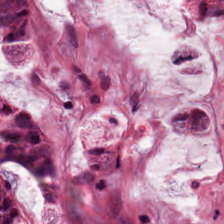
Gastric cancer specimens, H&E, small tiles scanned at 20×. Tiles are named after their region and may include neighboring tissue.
Region of tumor epithelium.
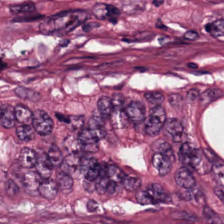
Region of tumor epithelium.
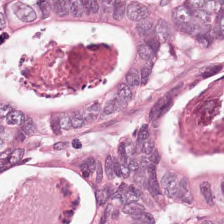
Region of tumor epithelium.
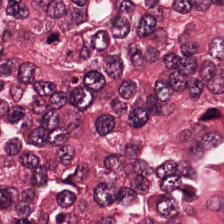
Region of tumor epithelium.